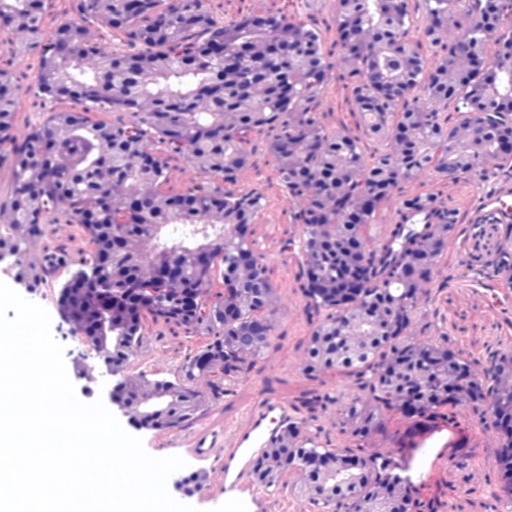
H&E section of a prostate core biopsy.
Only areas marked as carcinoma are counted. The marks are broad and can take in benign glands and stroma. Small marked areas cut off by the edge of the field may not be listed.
Adenocarcinoma of the prostate, Gleason pattern 4 in under 5% of the tissue.
No cribriform glands.